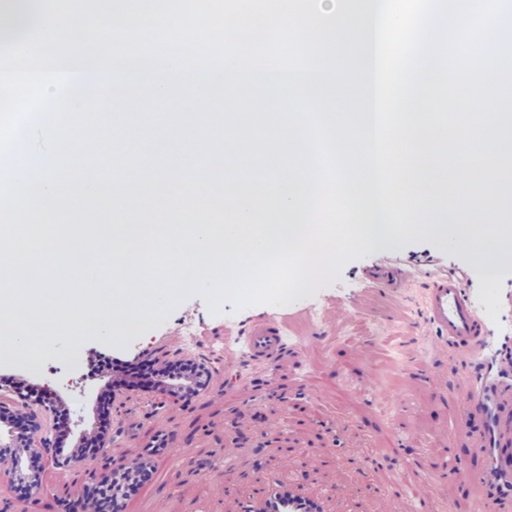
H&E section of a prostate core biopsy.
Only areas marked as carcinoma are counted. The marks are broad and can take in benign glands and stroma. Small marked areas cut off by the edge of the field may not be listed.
No carcinoma. Benign prostate.